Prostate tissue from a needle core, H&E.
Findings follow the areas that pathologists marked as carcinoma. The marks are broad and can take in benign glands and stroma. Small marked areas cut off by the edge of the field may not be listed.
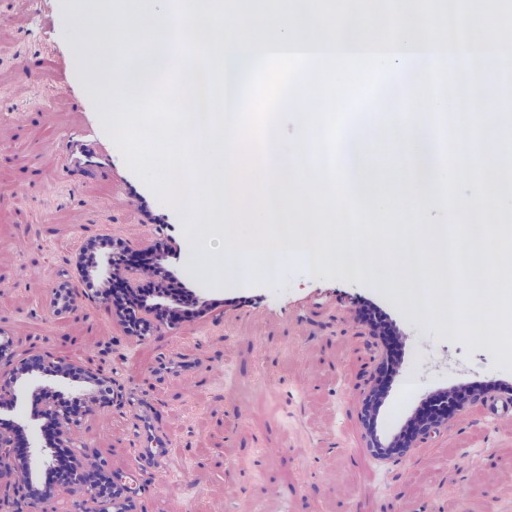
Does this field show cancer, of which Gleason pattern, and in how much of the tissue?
No carcinoma. Benign prostate.